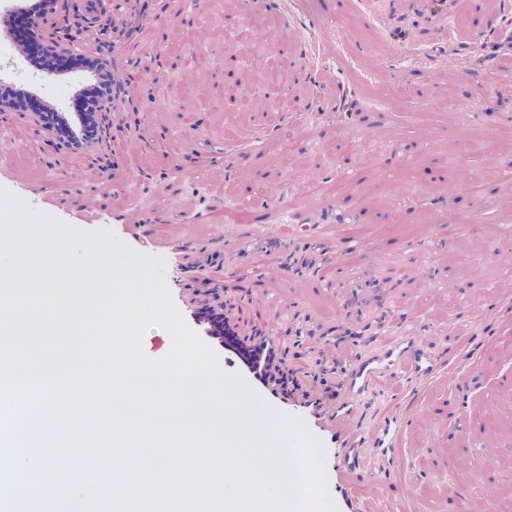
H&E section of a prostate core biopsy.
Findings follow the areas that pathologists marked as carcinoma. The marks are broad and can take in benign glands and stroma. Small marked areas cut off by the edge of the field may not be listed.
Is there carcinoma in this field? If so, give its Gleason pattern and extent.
No carcinoma. Benign prostate.